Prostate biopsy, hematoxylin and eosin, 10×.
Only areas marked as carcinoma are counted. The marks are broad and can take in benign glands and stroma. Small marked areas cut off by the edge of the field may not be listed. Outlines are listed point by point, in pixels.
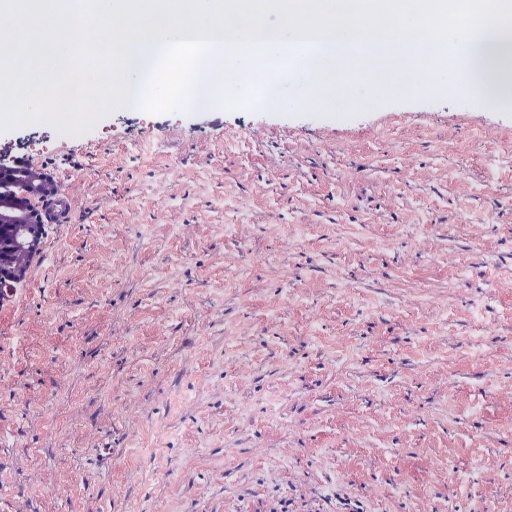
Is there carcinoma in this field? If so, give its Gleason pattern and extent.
Yes: adenocarcinoma, Gleason pattern 4.
Pattern 4 in under 5% of the tissue.
No cribriform glands.
Pattern 4:
47,169 49,174 42,175 19,165 0,165 0,322 53,232 72,220 72,207